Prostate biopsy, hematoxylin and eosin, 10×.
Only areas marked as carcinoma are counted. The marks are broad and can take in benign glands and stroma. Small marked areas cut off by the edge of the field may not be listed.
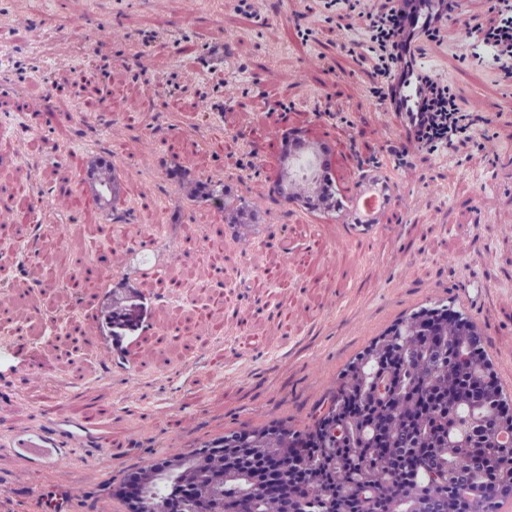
Diagnosis: adenocarcinoma of the prostate
Gleason pattern 4: about 25% of the tissue
There is a cribriform component.